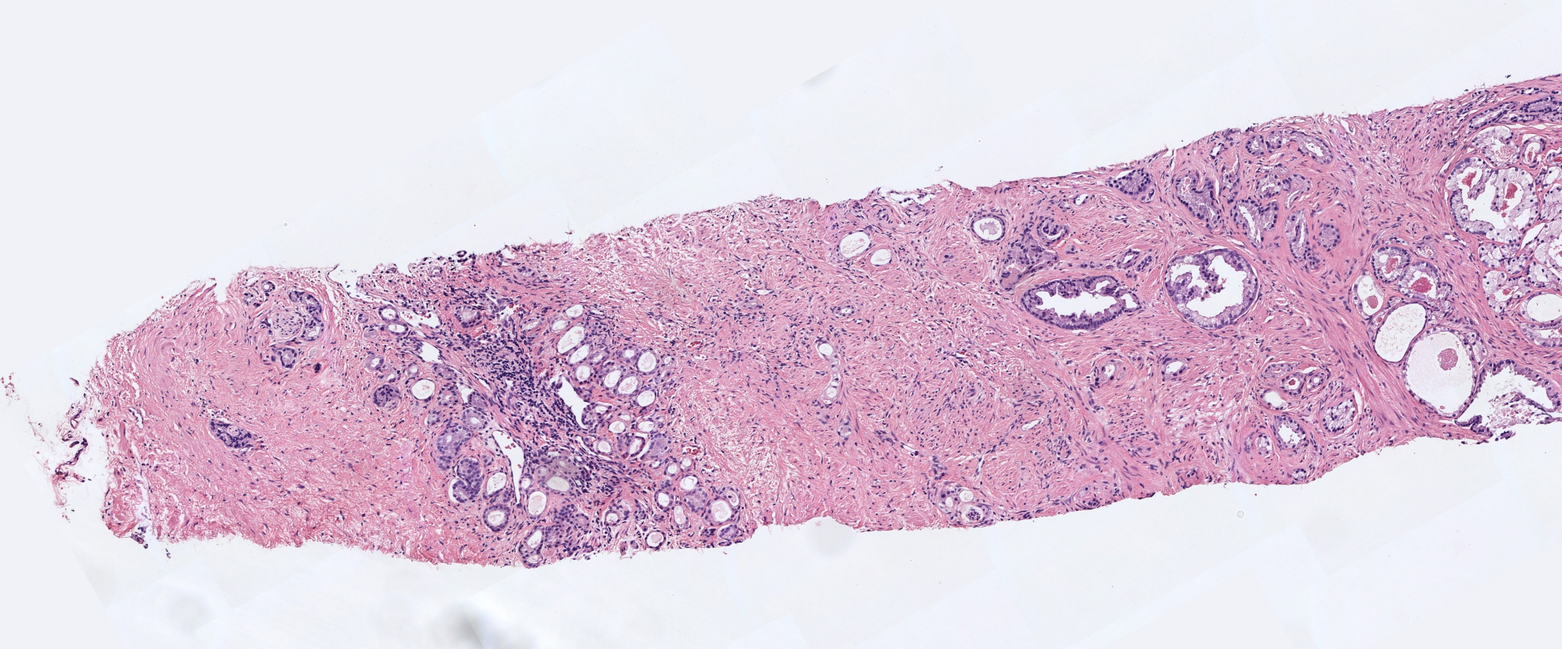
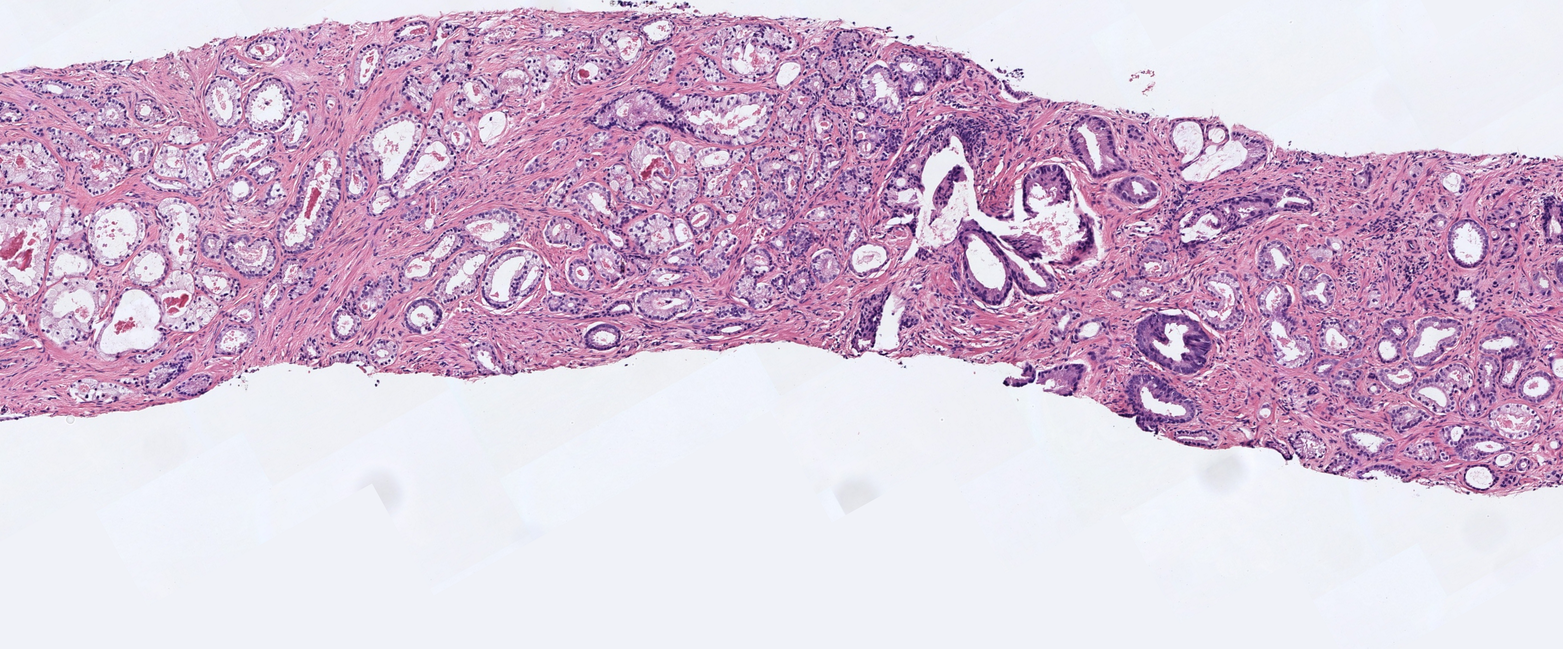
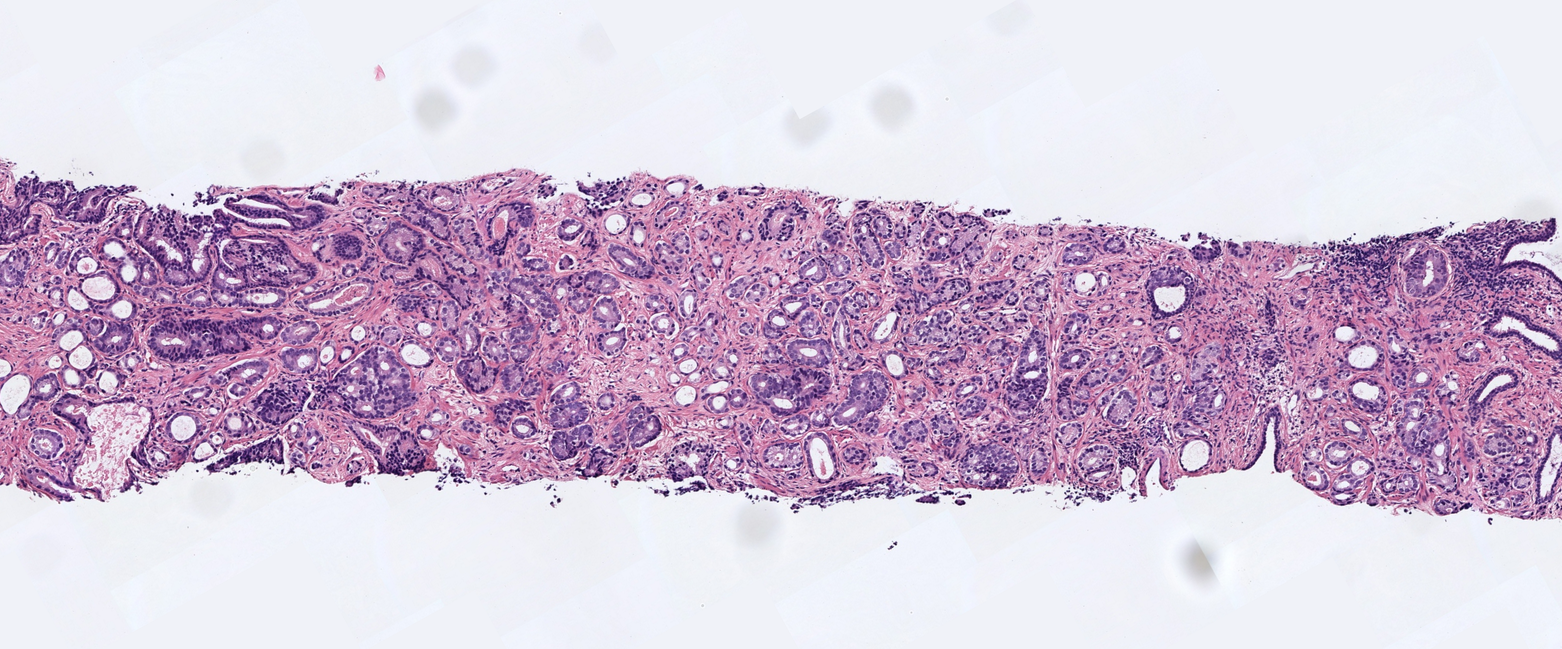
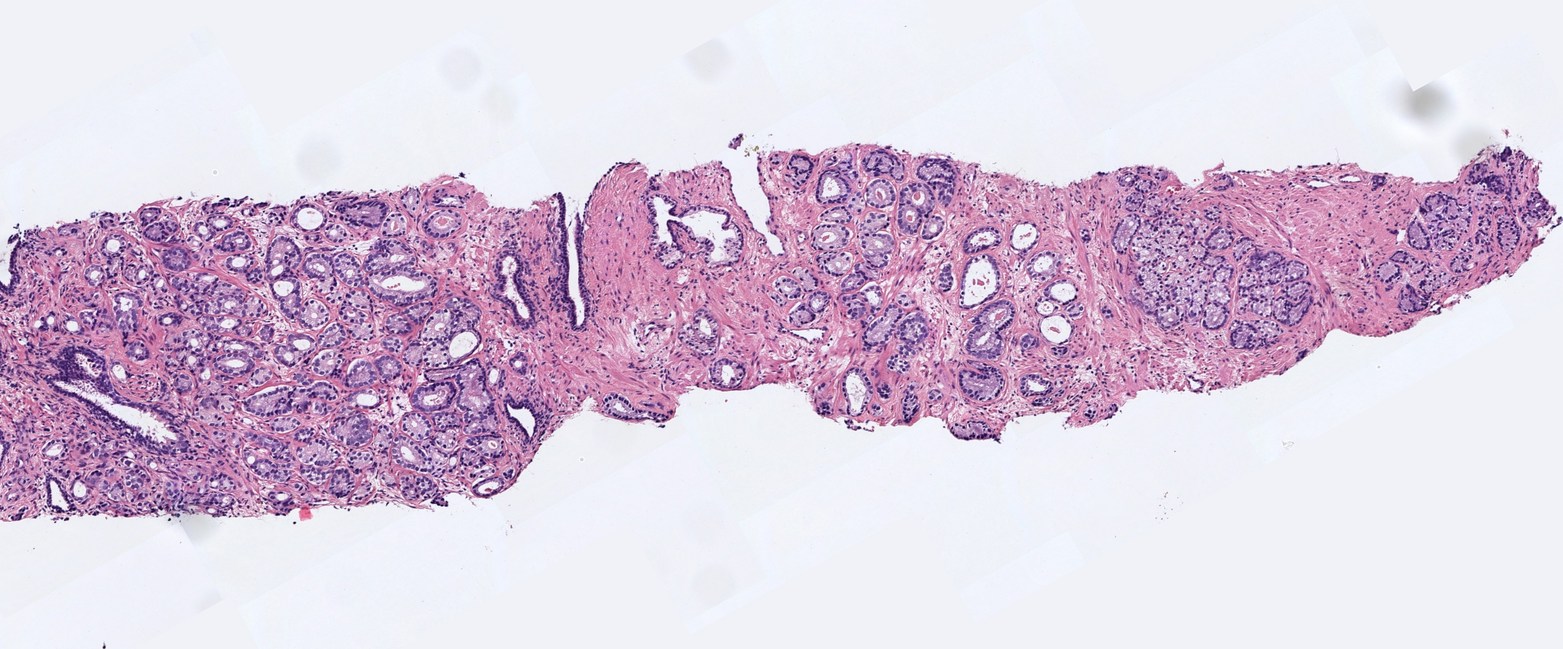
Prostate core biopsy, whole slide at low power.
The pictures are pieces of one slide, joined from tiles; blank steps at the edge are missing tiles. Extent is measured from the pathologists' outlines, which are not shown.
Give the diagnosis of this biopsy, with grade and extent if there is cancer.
Adenocarcinoma of the prostate. The tumor in these pieces is Gleason patterns 3 and 4 and involves about 20% of the tissue.
The biopsy was reported as Gleason score 4+3=7, grade group 3.
Cribriform pattern 4 is present.